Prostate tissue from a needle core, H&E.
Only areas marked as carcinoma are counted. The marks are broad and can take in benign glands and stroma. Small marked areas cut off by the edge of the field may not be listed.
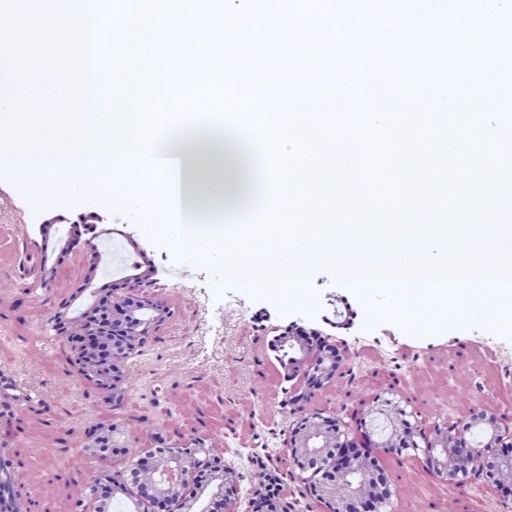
Adenocarcinoma of the prostate, Gleason pattern 3 in about 45% of the tissue.